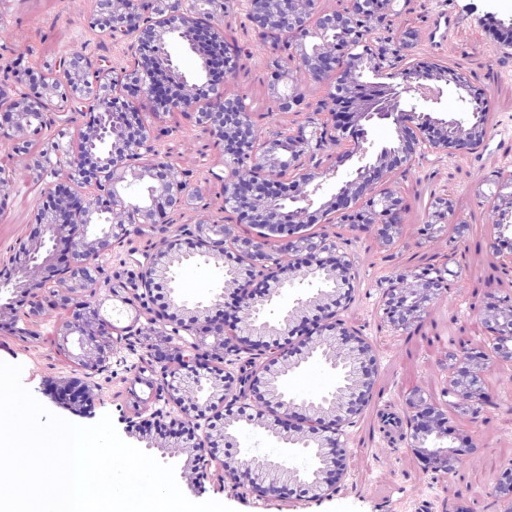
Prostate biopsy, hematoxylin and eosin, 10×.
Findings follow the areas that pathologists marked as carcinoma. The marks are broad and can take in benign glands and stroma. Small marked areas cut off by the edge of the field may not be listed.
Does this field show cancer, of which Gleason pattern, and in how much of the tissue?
Yes: prostatic adenocarcinoma, Gleason pattern 4.
Pattern 4 in about 15% of the tissue.